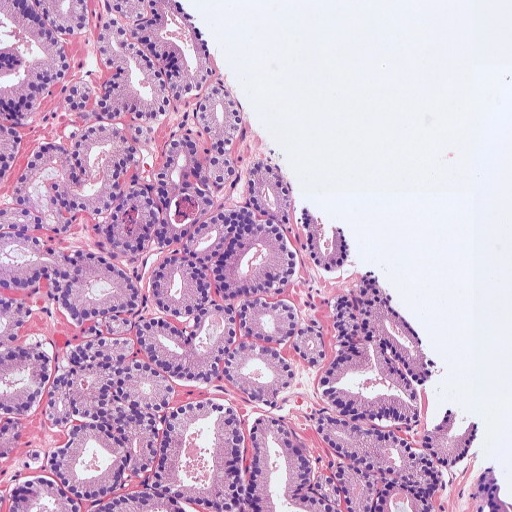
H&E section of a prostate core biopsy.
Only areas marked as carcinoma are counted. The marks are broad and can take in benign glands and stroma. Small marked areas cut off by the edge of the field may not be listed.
Prostatic adenocarcinoma, Gleason pattern 3 in nearly all of the tissue.